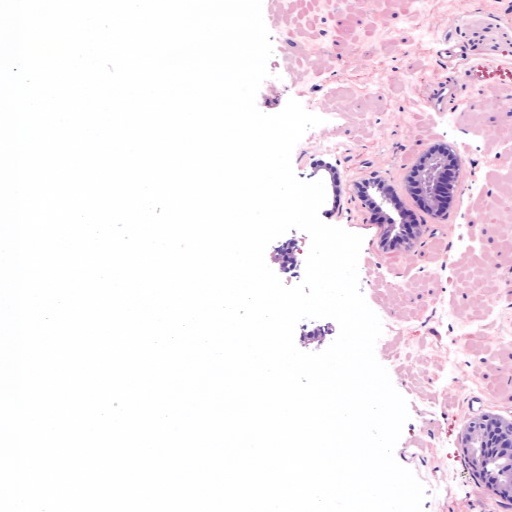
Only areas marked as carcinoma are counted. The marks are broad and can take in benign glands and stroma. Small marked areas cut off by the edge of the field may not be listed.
Prostate needle biopsy, H&E, 10×.
Diagnosis: adenocarcinoma
Gleason pattern 3: about 10% of the tissue